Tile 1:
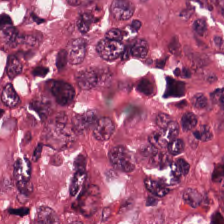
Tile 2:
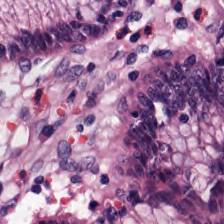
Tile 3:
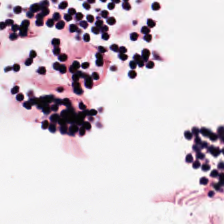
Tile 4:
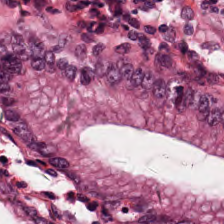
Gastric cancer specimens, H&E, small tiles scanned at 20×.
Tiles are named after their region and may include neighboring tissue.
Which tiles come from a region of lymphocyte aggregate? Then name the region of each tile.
Tile 3.
Tile 1: tumor epithelium.
Tile 2: normal mucosa.
Tile 3: lymphocyte aggregate.
Tile 4: normal mucosa.